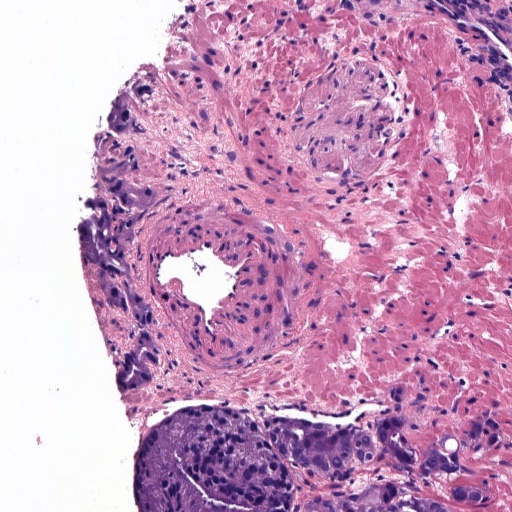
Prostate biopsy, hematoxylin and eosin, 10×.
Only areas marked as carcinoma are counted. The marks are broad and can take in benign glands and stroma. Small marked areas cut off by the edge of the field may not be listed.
Prostatic adenocarcinoma, Gleason pattern 5 in under 5% and pattern 4 in under 5% of the tissue.